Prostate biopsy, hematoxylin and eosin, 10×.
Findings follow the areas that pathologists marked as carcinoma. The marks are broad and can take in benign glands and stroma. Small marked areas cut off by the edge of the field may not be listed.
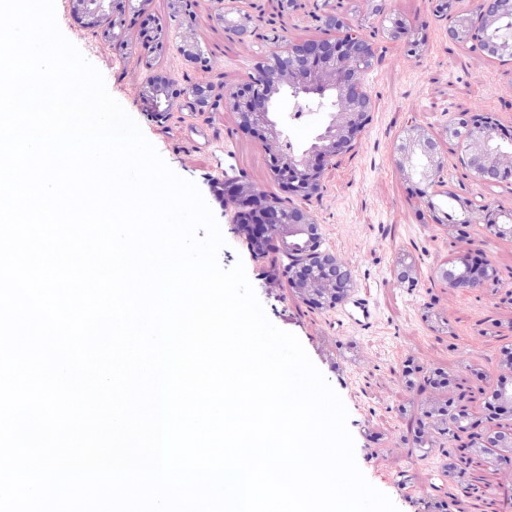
Adenocarcinoma, Gleason pattern 4 in about 25% and pattern 3 in about 15% of the tissue.